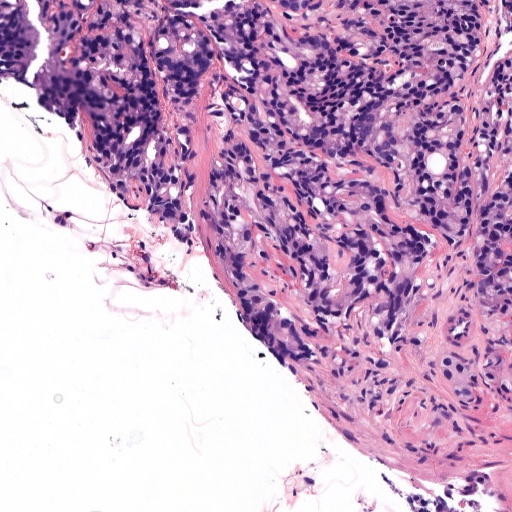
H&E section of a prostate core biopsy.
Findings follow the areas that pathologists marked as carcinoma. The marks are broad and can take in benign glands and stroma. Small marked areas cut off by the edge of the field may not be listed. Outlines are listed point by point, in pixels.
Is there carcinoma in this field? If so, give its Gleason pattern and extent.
Yes: adenocarcinoma of the prostate, Gleason pattern 4.
Pattern 4 in about 40% of the tissue.
Cribriform pattern: absent.
Pattern 4:
(162, 0) (183, 14) (154, 34) (149, 60) (177, 108) (192, 108) (215, 63) (257, 93) (244, 123) (270, 174) (262, 176) (253, 147) (234, 133) (204, 169) (202, 219) (258, 334) (291, 360) (319, 362) (309, 334) (251, 271) (259, 229) (270, 226) (300, 273) (320, 332) (351, 311) (330, 288) (333, 249) (342, 248) (356, 304) (387, 298) (379, 337) (402, 354) (424, 291) (420, 264) (433, 246) (424, 229) (439, 238) (426, 222) (471, 209) (475, 216) (471, 170) (459, 169) (462, 106) (433, 104) (475, 60) (482, 41) (475, 0) (375, 0) (388, 17) (383, 56) (395, 64) (385, 75) (376, 64) (342, 56) (322, 32) (293, 39) (258, 0)